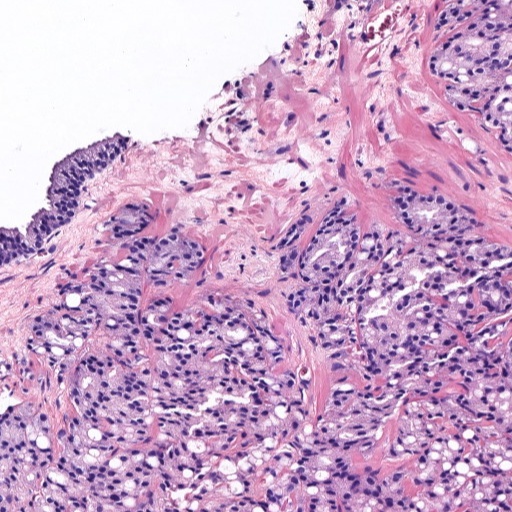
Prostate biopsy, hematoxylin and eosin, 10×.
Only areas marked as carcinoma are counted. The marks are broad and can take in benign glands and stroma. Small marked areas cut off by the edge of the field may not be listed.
Adenocarcinoma, Gleason pattern 4 in about 65% of the tissue.
Cribriform pattern: absent.